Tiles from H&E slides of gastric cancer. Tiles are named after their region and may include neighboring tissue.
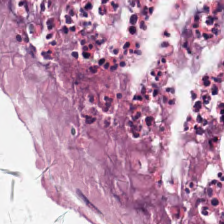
Tissue type: debris.
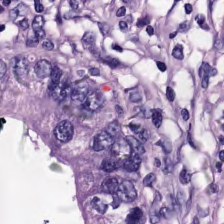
Tissue type: tumor epithelium.
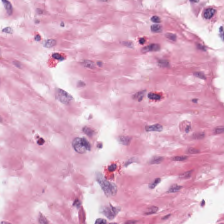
Tissue type: muscle.
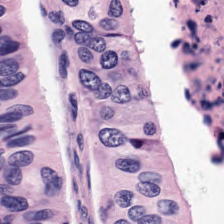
Tissue type: tumor epithelium.
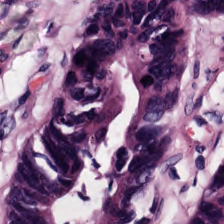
Tissue type: tumor epithelium.
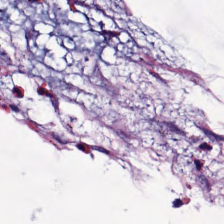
Tissue type: mucus.